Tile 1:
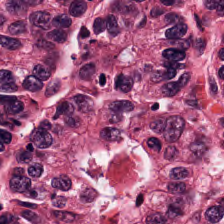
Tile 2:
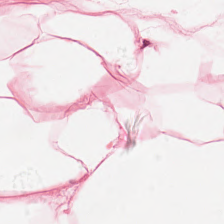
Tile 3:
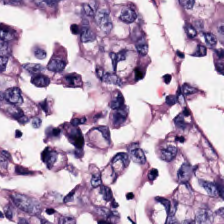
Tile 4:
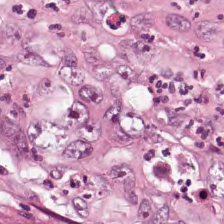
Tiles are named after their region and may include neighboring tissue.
H&E tiles of stomach tissue.
Tile 1: tumor epithelium.
Tile 2: adipose tissue.
Tile 3: tumor epithelium.
Tile 4: tumor epithelium.